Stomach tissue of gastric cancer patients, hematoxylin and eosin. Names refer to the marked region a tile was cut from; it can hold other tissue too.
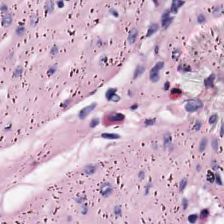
Debris.
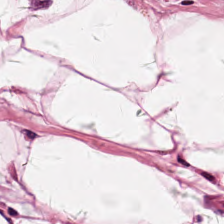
Adipose tissue.
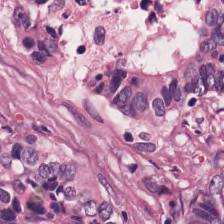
Tumor epithelium.
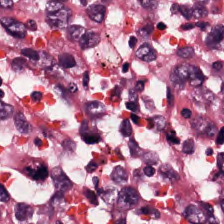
Tumor epithelium.
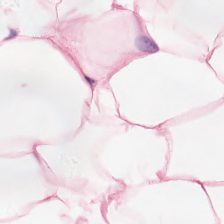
Adipose tissue.
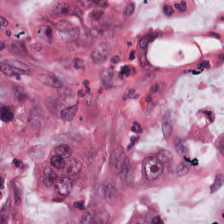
Tumor epithelium.
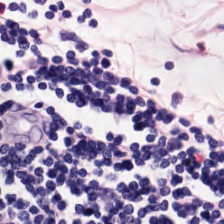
Lymphocyte aggregate.
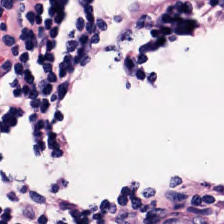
Lymphocyte aggregate.